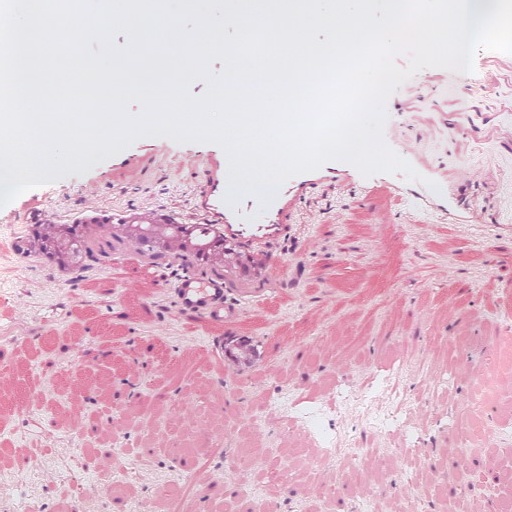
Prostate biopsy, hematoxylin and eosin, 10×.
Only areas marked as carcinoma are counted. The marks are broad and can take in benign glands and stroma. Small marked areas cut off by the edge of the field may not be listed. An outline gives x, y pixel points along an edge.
Prostatic adenocarcinoma, Gleason pattern 4 in about 5% of the tissue.
Cribriform pattern: absent.
Pattern 4:
11,247 11,253 15,257 41,259 55,271 70,274 83,267 83,240 92,233 107,233 159,249 179,251 209,262 245,282 262,278 271,263 270,255 264,249 238,240 208,224 180,220 154,210 124,214 96,209 53,215 43,205 34,205 24,214 24,221 29,225 28,232 18,236